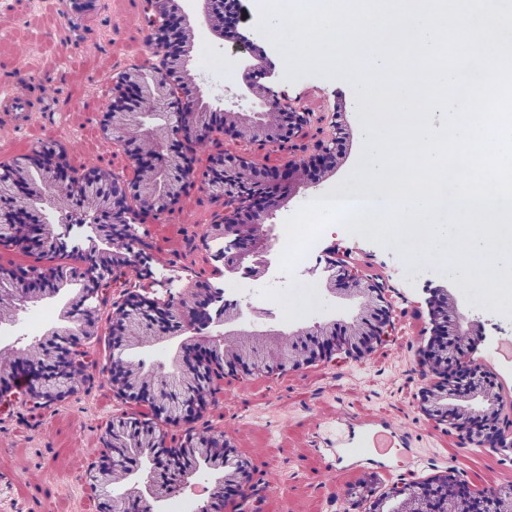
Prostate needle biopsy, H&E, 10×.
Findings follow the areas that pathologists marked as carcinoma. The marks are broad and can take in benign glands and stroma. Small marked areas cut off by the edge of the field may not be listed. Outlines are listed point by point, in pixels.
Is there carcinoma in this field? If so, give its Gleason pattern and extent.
No carcinoma. Benign prostate.